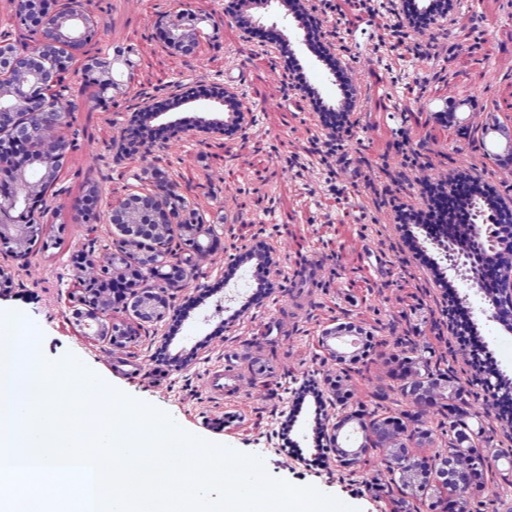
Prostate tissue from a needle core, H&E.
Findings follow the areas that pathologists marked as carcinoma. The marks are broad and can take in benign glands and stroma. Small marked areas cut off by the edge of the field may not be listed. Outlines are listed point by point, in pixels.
Diagnosis: adenocarcinoma of the prostate
Gleason pattern 4: about 15% of the tissue
Gleason pattern 3: under 5% of the tissue
Cribriform pattern: absent.
Pattern 4:
139,47 117,45 83,61 53,49 22,59 16,49 0,49 0,251 8,262 24,260 46,240 59,186 93,119 135,84 131,72 145,57
406,308 399,326 400,353 380,390 371,430 385,462 384,492 391,509 511,511 511,449 491,430 451,371 429,309 420,304
Pattern 3:
40,29 48,40 78,50 95,40 97,31 93,16 77,7 74,10 61,10
320,327 316,342 323,355 335,364 351,366 365,362 376,349 376,338 371,328 359,320 341,318
360,411 343,416 336,422 331,431 331,448 336,456 341,459 354,460 367,453 371,446 370,430 368,429 370,427 365,415